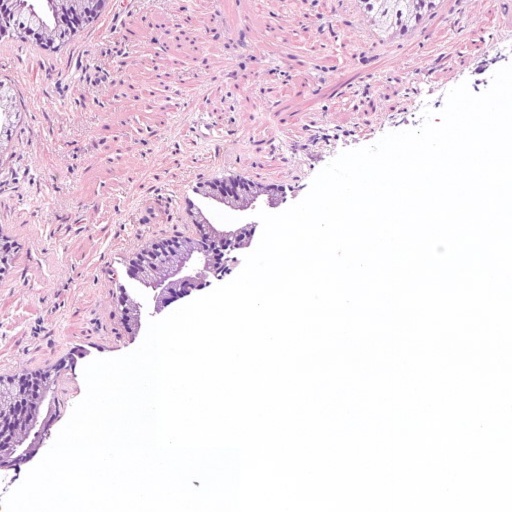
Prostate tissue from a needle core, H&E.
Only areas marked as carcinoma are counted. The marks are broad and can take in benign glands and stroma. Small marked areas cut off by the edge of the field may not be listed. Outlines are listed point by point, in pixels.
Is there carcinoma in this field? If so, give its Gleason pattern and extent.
Yes: adenocarcinoma, Gleason pattern 3.
Pattern 3 in about 5% of the tissue.
Pattern 3:
0,68 1,178 28,155 41,116 42,102 29,79
314,0 322,5 328,15 344,29 359,36 360,39 390,46 403,43 406,39 421,32 421,29 429,28 428,26 435,23 455,2 455,0